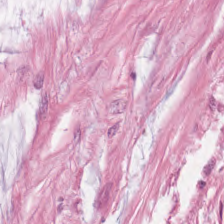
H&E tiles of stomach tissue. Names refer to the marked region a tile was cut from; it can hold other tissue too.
Region of stroma.
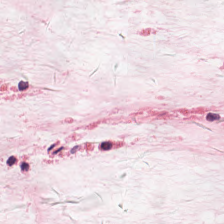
Region of mucus.
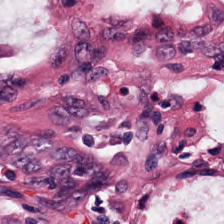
Region of tumor epithelium.
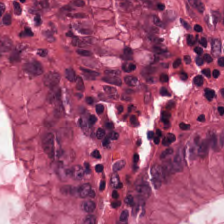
Region of normal mucosa.
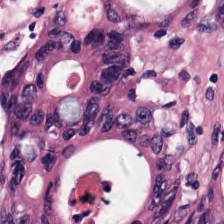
Region of tumor epithelium.
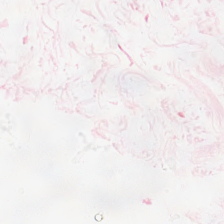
Region of mucus.
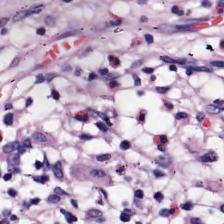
Region of stroma.
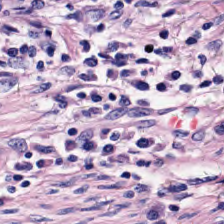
Region of stroma.